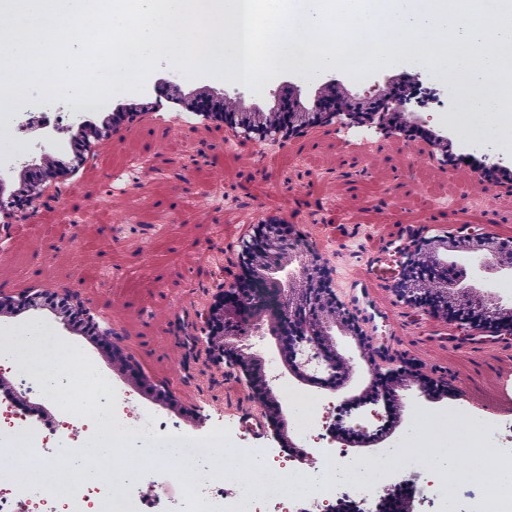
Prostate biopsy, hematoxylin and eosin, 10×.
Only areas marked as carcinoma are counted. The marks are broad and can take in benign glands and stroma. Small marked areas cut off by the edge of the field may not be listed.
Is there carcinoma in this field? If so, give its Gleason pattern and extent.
Benign prostatic tissue; no carcinoma.